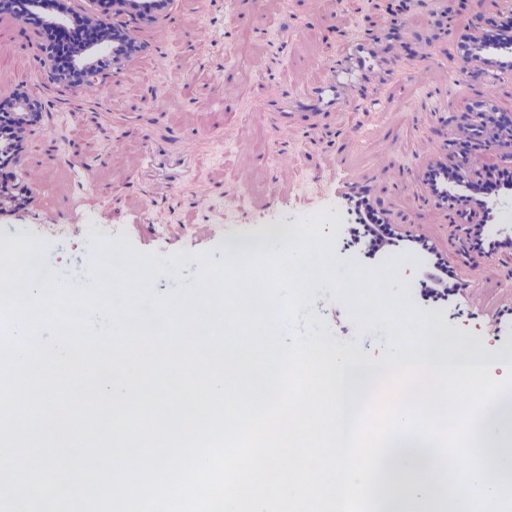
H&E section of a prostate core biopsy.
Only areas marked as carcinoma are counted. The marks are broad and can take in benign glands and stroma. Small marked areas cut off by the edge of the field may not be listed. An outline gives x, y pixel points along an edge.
No carcinoma. Benign prostate.